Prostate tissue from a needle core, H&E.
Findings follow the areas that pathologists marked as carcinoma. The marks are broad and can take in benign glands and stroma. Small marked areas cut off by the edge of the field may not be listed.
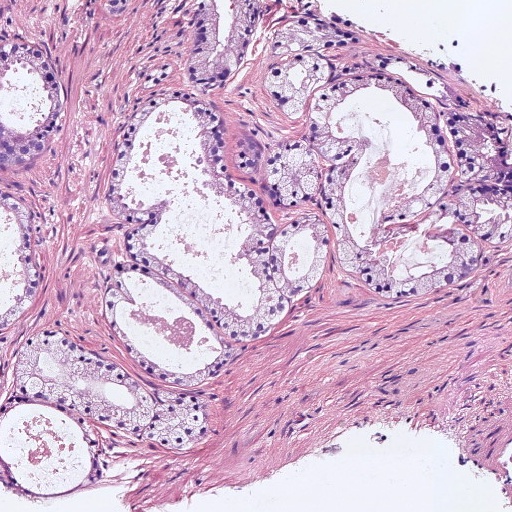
Adenocarcinoma of the prostate, Gleason pattern 3 in about 55% of the tissue.